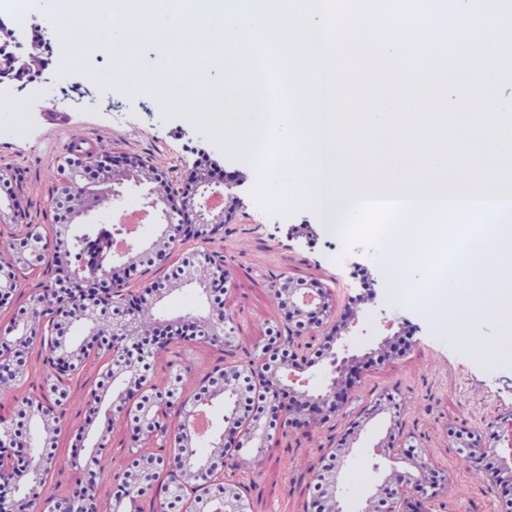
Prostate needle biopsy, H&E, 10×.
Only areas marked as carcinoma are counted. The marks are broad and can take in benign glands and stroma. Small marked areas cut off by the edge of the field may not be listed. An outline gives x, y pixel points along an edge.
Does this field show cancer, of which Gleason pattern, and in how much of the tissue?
Yes: prostatic adenocarcinoma, Gleason pattern 3.
Pattern 3 in about 75% of the tissue.
Pattern 3:
(0, 163) (0, 391) (30, 391) (0, 423) (0, 511) (253, 511) (246, 483) (281, 432) (330, 422) (367, 375) (401, 374) (418, 349) (381, 307) (379, 339) (352, 351) (368, 332) (363, 308) (379, 303) (353, 294) (297, 358) (332, 302) (322, 278) (283, 267) (277, 316) (247, 368) (233, 281) (197, 246) (239, 215) (222, 168) (195, 162) (172, 181) (123, 147) (75, 144) (53, 158) (38, 223) (33, 182)
(404, 390) (396, 386) (364, 405) (346, 425) (329, 459) (307, 486) (303, 511) (345, 511) (340, 500) (340, 478) (355, 445) (368, 435) (368, 425) (371, 422) (382, 422) (383, 433) (370, 441) (369, 470) (373, 474) (373, 490) (363, 499) (358, 511) (396, 511) (408, 493) (416, 503) (431, 500) (439, 481) (440, 462) (420, 446) (414, 436) (404, 431) (408, 425) (403, 420) (406, 406)
(445, 422) (441, 433) (456, 467) (474, 469) (484, 492) (497, 502) (501, 511) (511, 511) (511, 409) (494, 418) (484, 443) (464, 418)